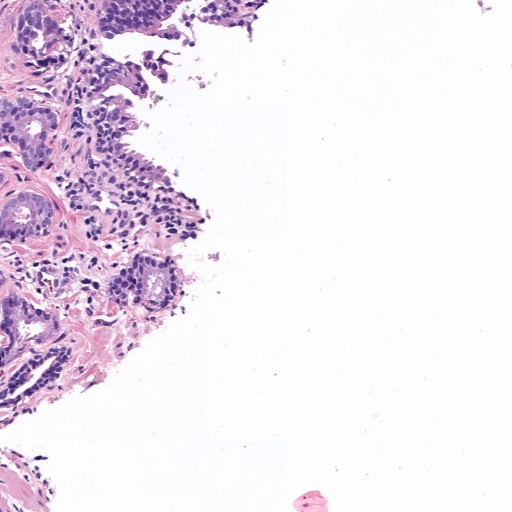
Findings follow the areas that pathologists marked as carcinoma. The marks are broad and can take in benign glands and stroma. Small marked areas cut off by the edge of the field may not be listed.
Prostate biopsy, hematoxylin and eosin, 10×.
Diagnosis: prostatic adenocarcinoma
Gleason pattern 3: about 10% of the tissue
Gleason pattern 4: about 5% of the tissue